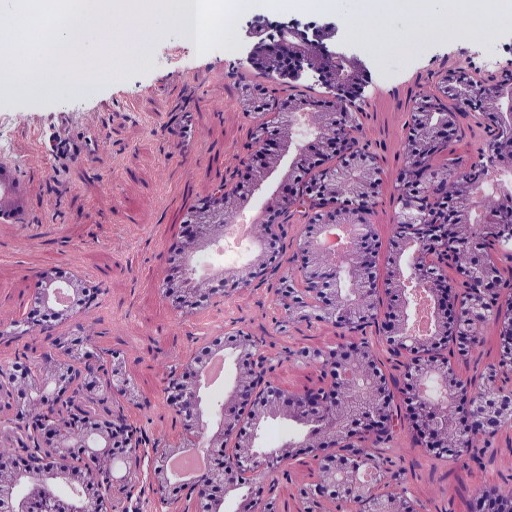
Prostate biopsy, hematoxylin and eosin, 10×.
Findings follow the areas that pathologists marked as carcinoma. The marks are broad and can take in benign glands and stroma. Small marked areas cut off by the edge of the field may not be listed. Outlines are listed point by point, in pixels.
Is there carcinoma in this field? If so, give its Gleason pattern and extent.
Yes: adenocarcinoma of the prostate, Gleason pattern 4.
Pattern 4 in about 75% of the tissue.
Pattern 4:
1,163 0,237 15,232 20,224 35,212 39,204 39,196 31,183 19,171
511,71 374,102 215,76 246,142 166,222 153,301 173,324 261,310 140,371 94,318 107,271 29,276 0,325 0,511 511,511